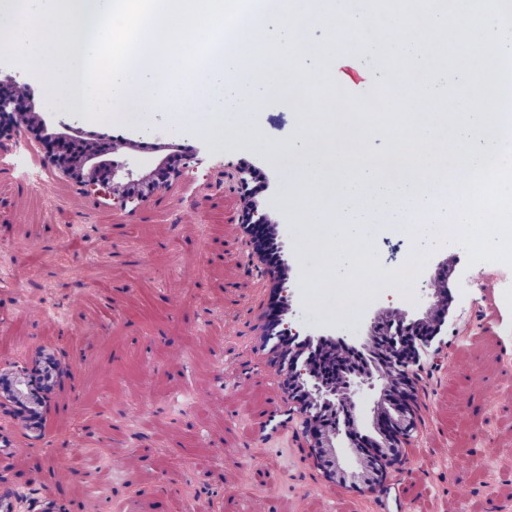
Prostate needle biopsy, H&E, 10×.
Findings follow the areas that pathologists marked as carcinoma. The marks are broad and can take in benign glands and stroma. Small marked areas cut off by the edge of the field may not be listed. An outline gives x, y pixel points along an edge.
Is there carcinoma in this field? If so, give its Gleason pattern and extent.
Benign prostatic tissue; no carcinoma.